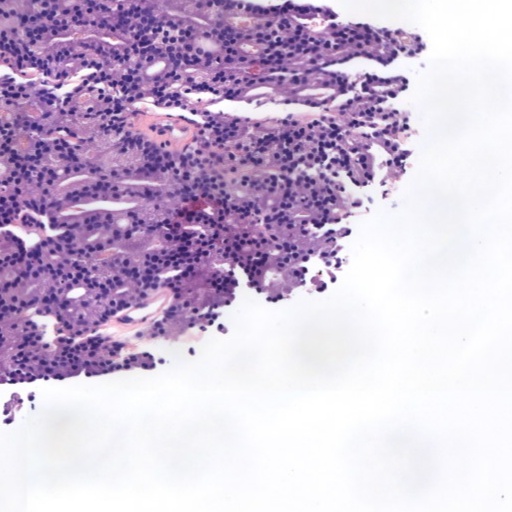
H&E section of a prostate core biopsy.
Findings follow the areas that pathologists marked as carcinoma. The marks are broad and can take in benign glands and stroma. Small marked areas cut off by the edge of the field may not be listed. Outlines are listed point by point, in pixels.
Adenocarcinoma of the prostate, Gleason pattern 4 in about 65% of the tissue.
Cribriform glands are present.
Pattern 4:
0,381 38,366 23,306 94,330 217,262 277,262 302,225 324,214 331,192 324,181 274,174 321,147 369,149 363,133 314,118 214,114 172,162 135,134 111,92 83,85 58,99 0,76
0,0 0,54 45,83 92,72 126,92 193,88 228,101 330,53 292,16 229,0